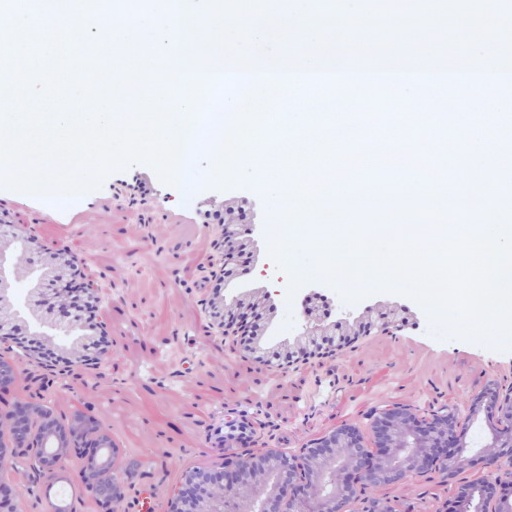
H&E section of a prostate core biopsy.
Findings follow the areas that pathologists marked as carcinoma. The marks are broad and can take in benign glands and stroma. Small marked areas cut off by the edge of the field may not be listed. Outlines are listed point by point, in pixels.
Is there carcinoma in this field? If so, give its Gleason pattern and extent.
Yes: prostatic adenocarcinoma, Gleason pattern 3.
Pattern 3 in about 30% of the tissue.
Pattern 3:
0,353 0,511 23,511 31,492 29,481 53,465 76,470 85,510 117,511 130,503 136,482 120,459 123,447 111,428 79,404 48,406 19,393 22,383
511,358 449,410 392,410 305,448 200,462 156,511 511,511